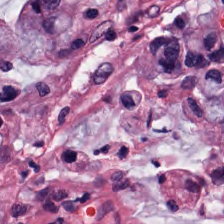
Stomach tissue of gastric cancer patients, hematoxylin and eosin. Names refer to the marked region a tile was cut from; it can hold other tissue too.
Region of tumor epithelium.
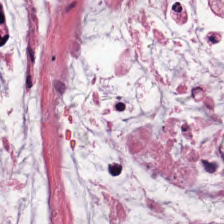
Region of mucin.
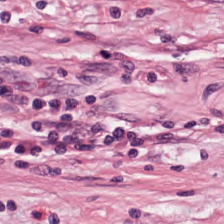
Region of stroma.
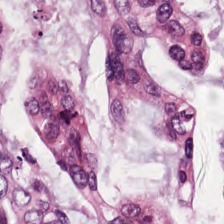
Region of tumor epithelium.